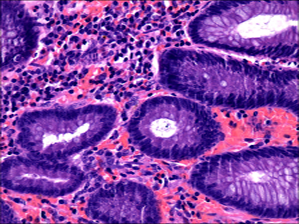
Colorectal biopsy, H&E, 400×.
Diagnosis: low-grade dysplasia (intraepithelial neoplasia).